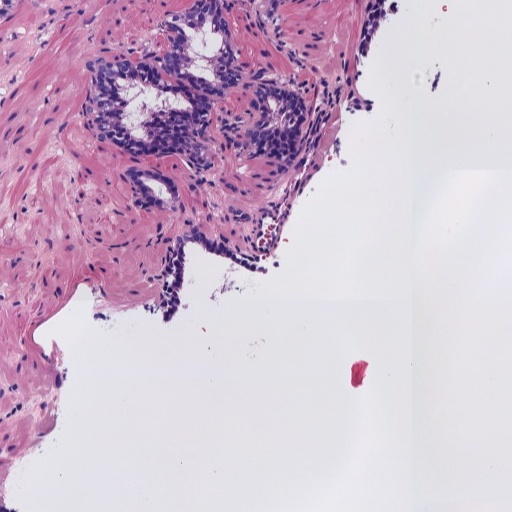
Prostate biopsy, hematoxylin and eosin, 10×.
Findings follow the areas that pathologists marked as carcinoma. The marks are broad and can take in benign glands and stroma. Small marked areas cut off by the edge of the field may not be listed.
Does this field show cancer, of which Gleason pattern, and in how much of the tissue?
Benign prostatic tissue; no carcinoma.